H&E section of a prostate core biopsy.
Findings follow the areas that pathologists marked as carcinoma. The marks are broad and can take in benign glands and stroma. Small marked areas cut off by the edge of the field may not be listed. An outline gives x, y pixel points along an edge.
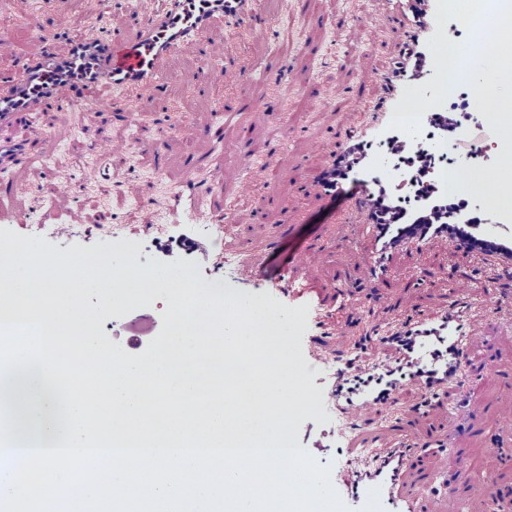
Benign prostatic tissue; no carcinoma.